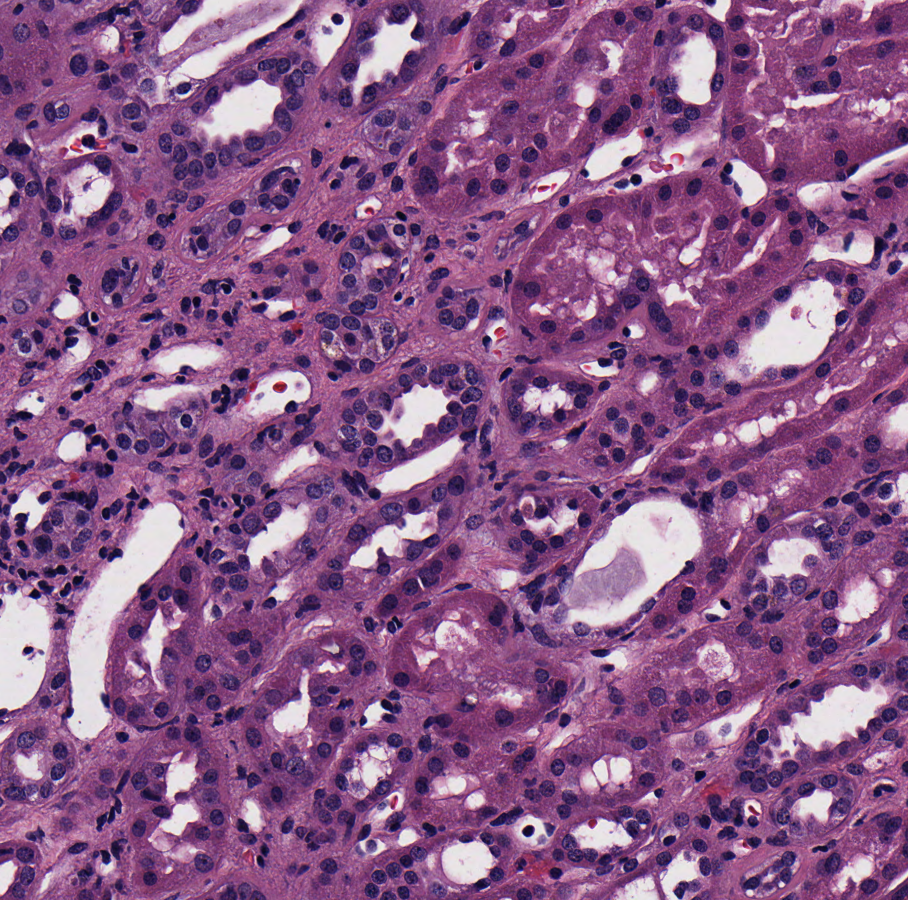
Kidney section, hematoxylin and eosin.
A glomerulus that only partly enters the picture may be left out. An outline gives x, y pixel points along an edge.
This field holds no glomerulus.